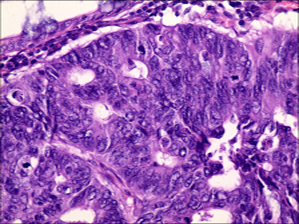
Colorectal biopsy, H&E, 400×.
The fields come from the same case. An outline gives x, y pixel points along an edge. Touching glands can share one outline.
Tumor epithelium in the picture above:
(0, 40) (0, 223) (298, 223) (298, 0) (100, 0)
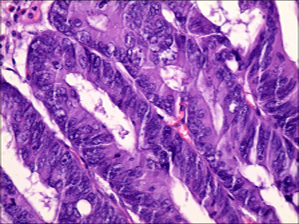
Tumor epithelium in the picture above:
(0, 75) (0, 223) (131, 223)
(54, 1) (26, 81) (141, 223) (298, 223) (298, 68) (274, 0)
Impression: adenocarcinoma.